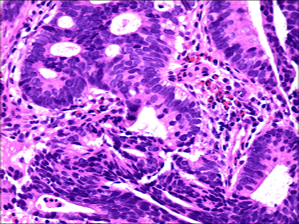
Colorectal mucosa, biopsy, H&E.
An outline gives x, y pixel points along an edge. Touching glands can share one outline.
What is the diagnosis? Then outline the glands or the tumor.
Adenocarcinoma.
Tumor epithelium:
23,0 4,0 3,5 0,8 0,21 5,19 11,20 13,17 16,16 19,11 20,6 23,3
38,23 19,85 25,100 57,114 49,127 62,127 35,156 21,193 5,175 21,174 0,170 0,210 16,204 75,223 190,223 113,185 120,181 201,223 298,223 298,136 290,127 252,143 230,199 220,193 211,153 194,162 174,155 168,171 138,181 161,169 161,151 188,151 199,129 198,104 175,99 173,87 154,76 194,0 174,0 171,12 157,11 153,0 60,0 60,11
204,0 210,5 210,13 214,18 205,28 207,38 213,40 224,52 229,66 255,76 265,88 277,96 280,105 273,125 276,126 282,118 287,120 288,106 277,86 257,32 252,26 247,11 247,0
260,0 263,28 274,56 281,86 292,104 294,116 298,120 298,90 288,92 295,76 295,71 290,62 294,61 298,65 298,0 277,0 286,17 287,29 289,30 285,49 279,45 272,24 271,0